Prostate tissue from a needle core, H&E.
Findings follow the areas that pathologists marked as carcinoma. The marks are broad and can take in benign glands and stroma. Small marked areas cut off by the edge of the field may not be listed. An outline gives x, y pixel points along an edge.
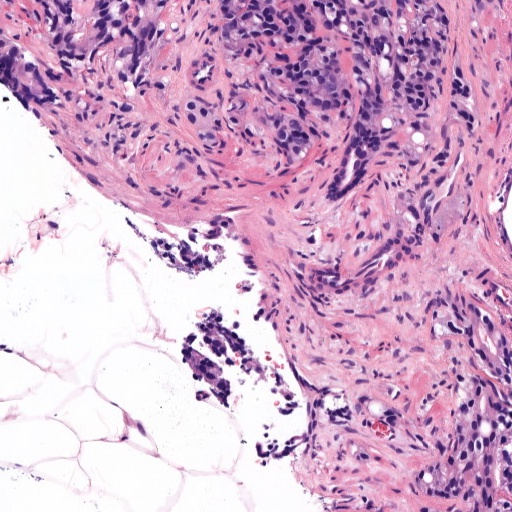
Diagnosis: adenocarcinoma
Gleason pattern 4: about 5% of the tissue
No cribriform glands.
Pattern 4:
0,20 0,75 7,84 28,100 44,108 60,110 63,106 63,98 53,78 19,38
34,0 53,41 60,72 64,76 77,74 95,55 74,32 74,21 81,0
92,0 100,48 111,48 126,39 131,42 123,60 123,81 132,92 146,98 155,89 156,64 168,35 164,8 172,0